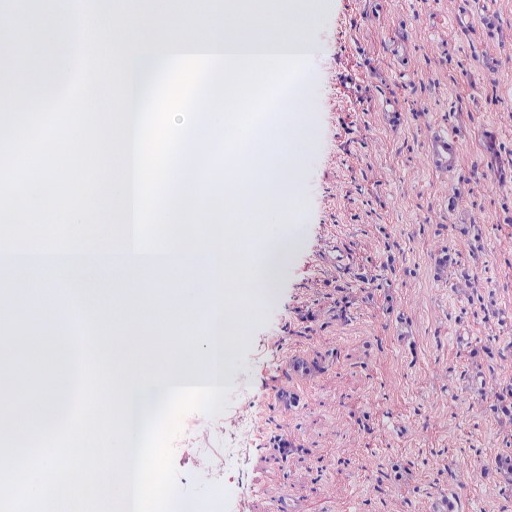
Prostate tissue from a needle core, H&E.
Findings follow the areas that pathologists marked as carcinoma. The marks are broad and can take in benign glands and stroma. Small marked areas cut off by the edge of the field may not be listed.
Diagnosis: adenocarcinoma of the prostate
Gleason pattern 5: nearly all of the tissue